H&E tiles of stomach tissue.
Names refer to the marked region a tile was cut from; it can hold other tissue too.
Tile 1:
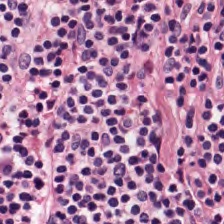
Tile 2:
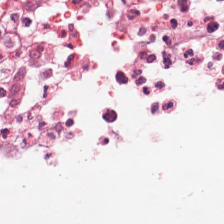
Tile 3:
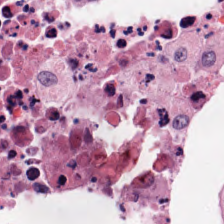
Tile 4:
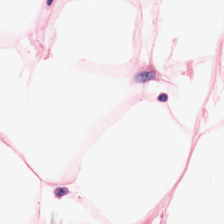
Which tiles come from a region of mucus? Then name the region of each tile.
None of them.
Tile 1: lymphocyte aggregate.
Tile 2: debris.
Tile 3: debris.
Tile 4: adipose tissue.